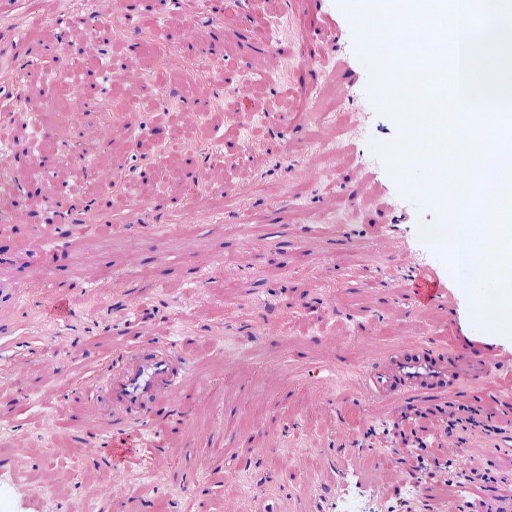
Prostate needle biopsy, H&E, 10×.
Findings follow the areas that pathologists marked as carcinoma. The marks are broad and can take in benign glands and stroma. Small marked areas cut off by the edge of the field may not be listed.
No carcinoma. Benign prostate.